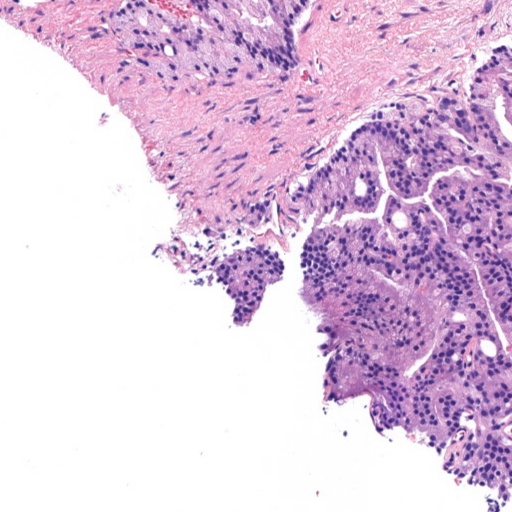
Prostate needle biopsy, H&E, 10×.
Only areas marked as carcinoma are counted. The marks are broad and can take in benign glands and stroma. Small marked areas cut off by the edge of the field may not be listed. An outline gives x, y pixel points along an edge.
Diagnosis: adenocarcinoma of the prostate
Gleason pattern 4: about 55% of the tissue
Cribriform pattern: absent.
Pattern 4:
113,21 111,44 119,64 148,75 167,92 178,92 208,74 234,71 226,79 248,76 250,71 239,72 245,62 263,62 273,69 264,72 303,75 307,62 295,33 317,0 132,0
480,70 471,99 435,103 407,130 376,120 341,140 306,175 299,220 303,283 327,318 323,406 369,402 393,432 511,505 511,48